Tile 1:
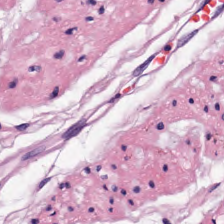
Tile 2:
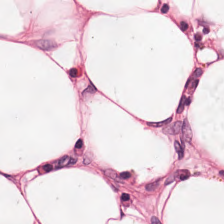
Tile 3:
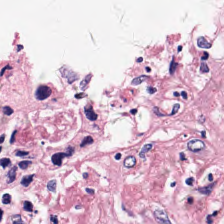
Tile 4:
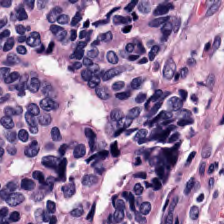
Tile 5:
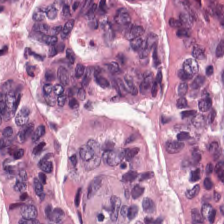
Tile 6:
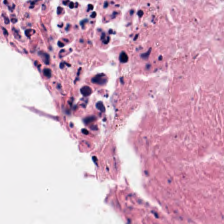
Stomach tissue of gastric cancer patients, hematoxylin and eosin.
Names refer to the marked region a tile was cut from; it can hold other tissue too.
Tile 1: smooth muscle.
Tile 2: adipose tissue.
Tile 3: debris.
Tile 4: tumor epithelium.
Tile 5: tumor epithelium.
Tile 6: debris.